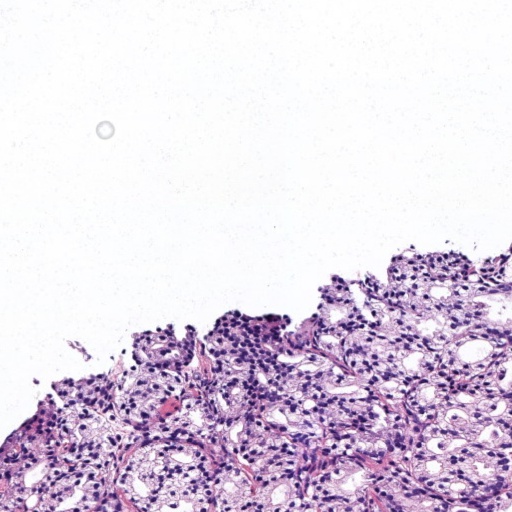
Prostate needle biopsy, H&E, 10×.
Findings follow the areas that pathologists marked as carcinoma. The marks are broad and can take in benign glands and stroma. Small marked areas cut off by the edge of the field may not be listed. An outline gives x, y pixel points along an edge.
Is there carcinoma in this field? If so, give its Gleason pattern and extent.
Yes: adenocarcinoma, Gleason pattern 4.
Pattern 4 in nearly all of the tissue.
Pattern 4:
(511, 240) (407, 261) (299, 322) (128, 343) (125, 372) (2, 439) (0, 511) (511, 511) (511, 315) (491, 316)